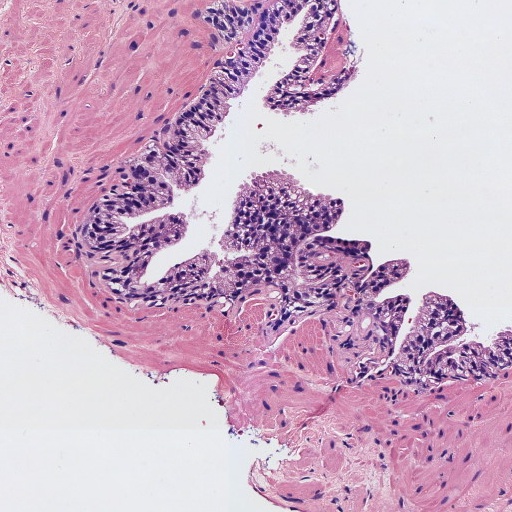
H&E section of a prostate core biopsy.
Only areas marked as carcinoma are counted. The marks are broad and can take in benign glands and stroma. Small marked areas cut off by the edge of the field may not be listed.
Benign prostatic tissue; no carcinoma.